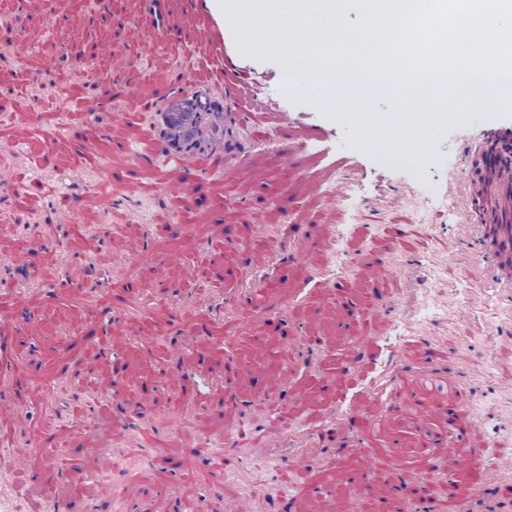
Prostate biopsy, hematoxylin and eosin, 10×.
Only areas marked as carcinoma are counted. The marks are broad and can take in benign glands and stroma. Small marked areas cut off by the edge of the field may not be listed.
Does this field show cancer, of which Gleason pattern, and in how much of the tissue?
Yes: adenocarcinoma of the prostate, Gleason pattern 4.
Pattern 4 in under 5% of the tissue.